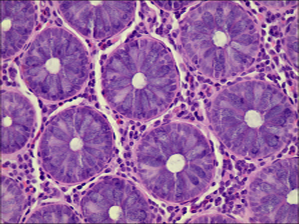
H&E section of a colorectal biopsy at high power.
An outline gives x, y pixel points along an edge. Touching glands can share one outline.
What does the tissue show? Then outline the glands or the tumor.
Benign colorectal glands without dysplasia.
Glands:
31,0 0,0 0,57 12,55 28,37 34,18
0,90 0,152 10,153 27,140 34,110 23,94
0,175 0,223 20,223 27,208 26,194 22,186 13,179
46,27 21,61 24,80 44,98 67,98 78,91 87,76 86,49 78,38 60,27
26,222 26,223 80,223 74,212 66,205 44,205 35,212
95,108 66,108 52,116 40,138 41,161 57,181 88,178 100,171 110,157 112,129
60,14 70,26 95,38 114,34 130,21 134,12 133,0 61,0
81,199 82,213 88,223 151,223 146,198 125,180 104,177
155,38 122,43 103,63 103,96 112,109 135,120 150,120 164,113 179,88 175,62
143,134 138,141 138,170 153,196 180,201 206,190 212,174 212,153 196,127 168,123
191,7 179,25 183,46 198,70 218,77 239,75 248,68 259,50 258,34 248,13 231,0 206,0
221,87 211,121 224,145 235,153 262,157 288,144 295,111 280,88 267,81 239,81
298,157 275,160 250,184 247,202 259,223 298,223
297,12 295,19 289,24 283,36 283,49 286,54 288,62 298,71 298,12